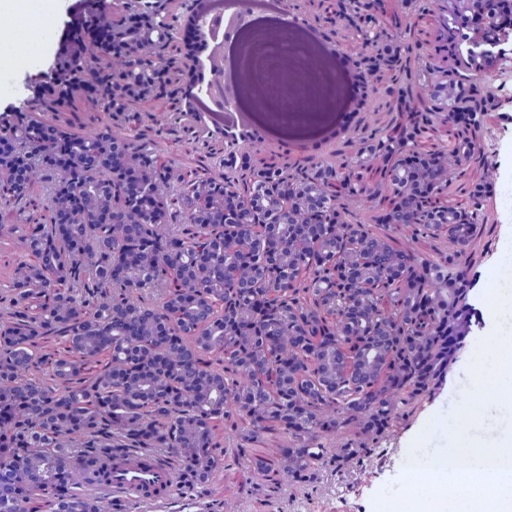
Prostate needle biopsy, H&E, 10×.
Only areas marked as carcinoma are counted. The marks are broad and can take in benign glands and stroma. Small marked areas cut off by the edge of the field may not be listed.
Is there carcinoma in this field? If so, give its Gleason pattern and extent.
Yes: adenocarcinoma, Gleason pattern 4.
Pattern 4 in about 60% of the tissue.
Cribriform pattern: absent.